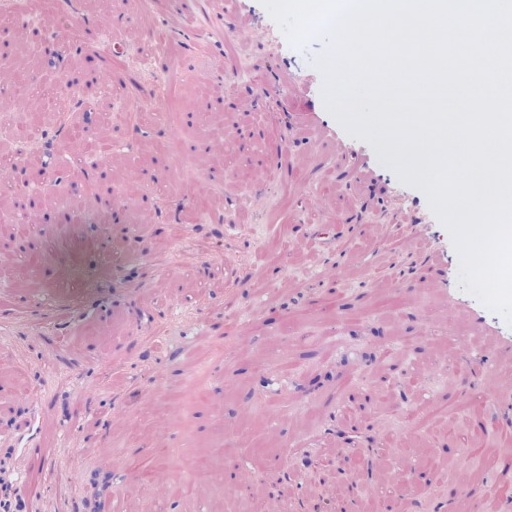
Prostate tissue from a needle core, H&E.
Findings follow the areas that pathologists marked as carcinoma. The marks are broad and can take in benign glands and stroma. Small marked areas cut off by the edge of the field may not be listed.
No carcinoma. Benign prostate.